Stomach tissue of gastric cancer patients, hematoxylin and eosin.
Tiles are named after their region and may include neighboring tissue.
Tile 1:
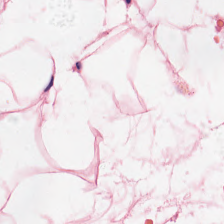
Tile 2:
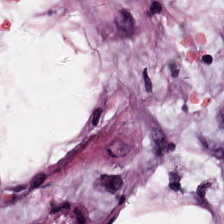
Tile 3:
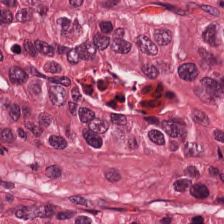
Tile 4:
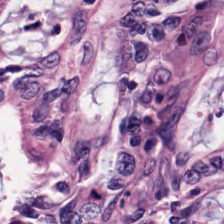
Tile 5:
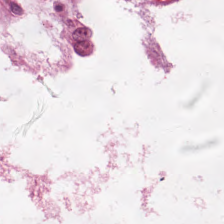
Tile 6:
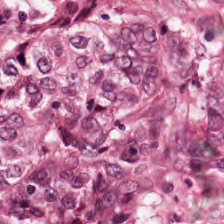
Tile 1: adipose tissue.
Tile 2: mucus.
Tile 3: tumor epithelium.
Tile 4: tumor epithelium.
Tile 5: mucus.
Tile 6: tumor epithelium.